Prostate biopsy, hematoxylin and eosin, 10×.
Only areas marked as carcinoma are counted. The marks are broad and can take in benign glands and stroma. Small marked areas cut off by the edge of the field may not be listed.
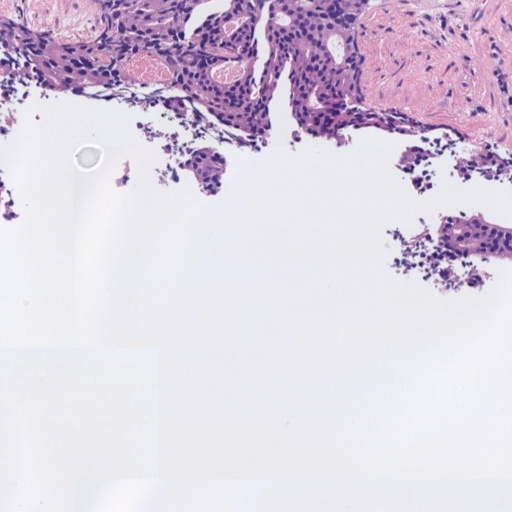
Adenocarcinoma, Gleason pattern 4 in about 45% of the tissue.
Cribriform glands are present.